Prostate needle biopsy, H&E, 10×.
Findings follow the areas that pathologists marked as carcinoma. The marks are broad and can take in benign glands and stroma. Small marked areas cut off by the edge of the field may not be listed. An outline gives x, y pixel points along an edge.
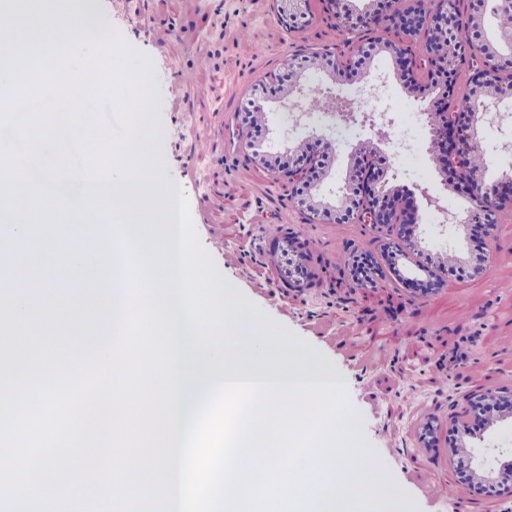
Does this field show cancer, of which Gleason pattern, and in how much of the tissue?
No carcinoma. Benign prostate.